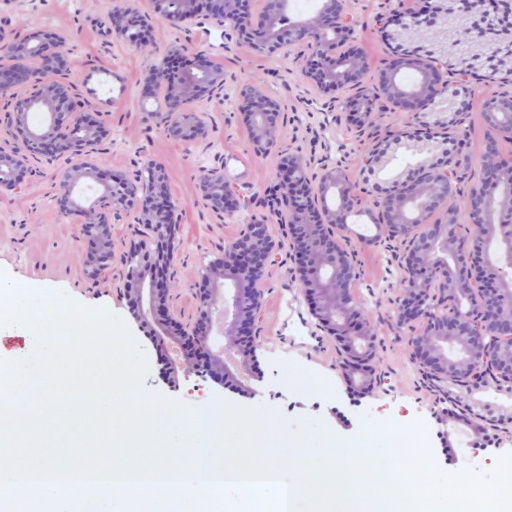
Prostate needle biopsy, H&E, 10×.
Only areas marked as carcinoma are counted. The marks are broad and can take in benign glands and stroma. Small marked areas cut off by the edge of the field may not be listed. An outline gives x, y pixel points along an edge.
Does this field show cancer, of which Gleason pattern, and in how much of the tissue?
Yes: prostatic adenocarcinoma, Gleason pattern 3.
Pattern 3 in about 65% of the tissue.
Pattern 3:
39,28 0,58 0,104 15,126 0,140 0,192 17,199 48,179 64,180 63,199 88,257 111,274 124,255 111,126 90,119 79,91 65,85 69,35
95,0 128,6 109,15 117,47 158,63 136,87 136,114 146,129 160,122 176,145 207,151 200,178 226,219 251,199 258,167 287,144 297,113 290,84 327,105 356,97 377,118 389,109 411,116 436,97 432,72 419,64 379,69 350,39 334,0 318,0 308,16 275,0 259,20 256,0
511,97 490,99 464,165 385,207 353,199 336,166 287,158 255,222 211,254 167,158 146,158 128,267 153,348 263,381 280,373 264,355 297,355 373,409 429,386 511,388